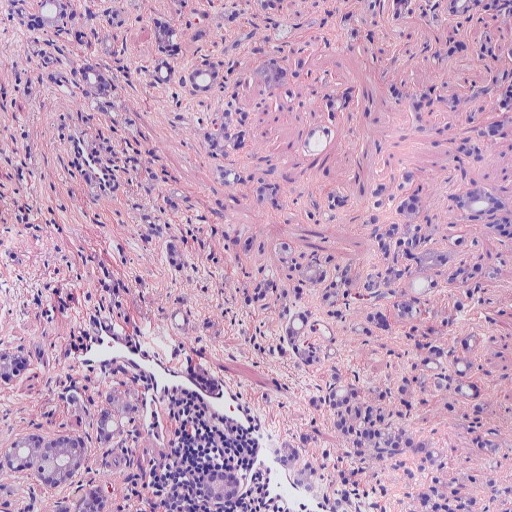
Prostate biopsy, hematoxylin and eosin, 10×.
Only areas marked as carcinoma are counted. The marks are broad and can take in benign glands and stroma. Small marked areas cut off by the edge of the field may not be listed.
Diagnosis: prostatic adenocarcinoma
Gleason pattern 5: about 80% of the tissue
Gleason pattern 3: under 5% of the tissue